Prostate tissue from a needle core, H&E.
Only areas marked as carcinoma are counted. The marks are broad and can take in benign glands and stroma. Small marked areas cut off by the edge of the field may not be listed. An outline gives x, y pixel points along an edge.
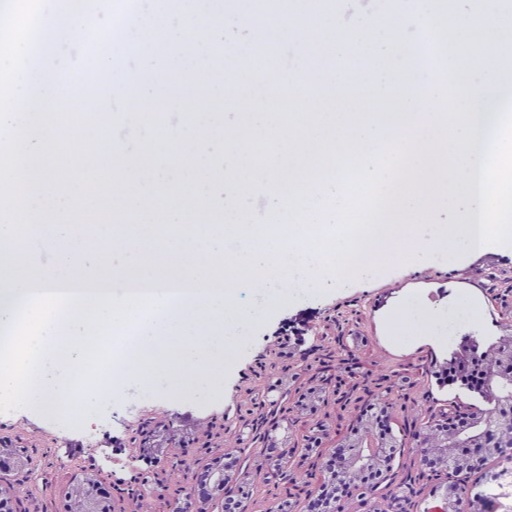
Diagnosis: adenocarcinoma
Gleason pattern 4: about 65% of the tissue
Pattern 4:
511,353 470,340 400,389 350,309 247,433 167,442 122,491 0,447 0,511 511,511